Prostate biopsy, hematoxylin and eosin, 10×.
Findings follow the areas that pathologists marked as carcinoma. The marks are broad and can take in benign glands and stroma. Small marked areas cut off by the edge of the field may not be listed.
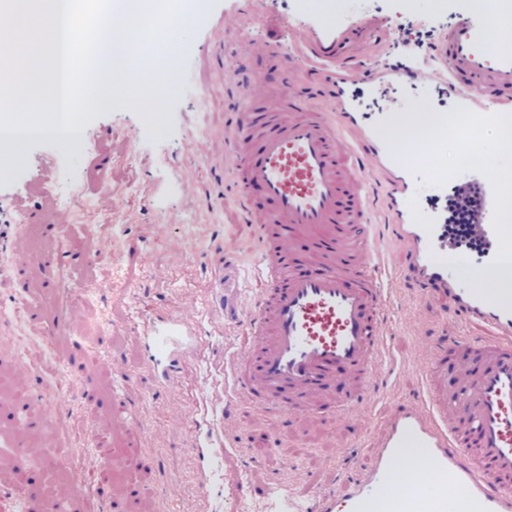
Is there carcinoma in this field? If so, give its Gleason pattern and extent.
Benign prostatic tissue; no carcinoma.